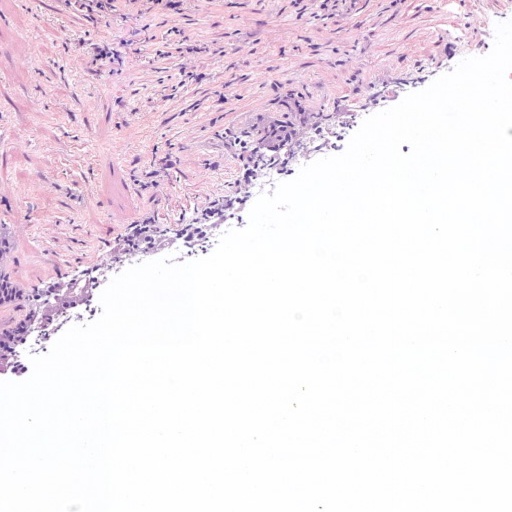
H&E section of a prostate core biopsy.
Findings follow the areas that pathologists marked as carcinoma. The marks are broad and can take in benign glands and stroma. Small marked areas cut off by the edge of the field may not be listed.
Diagnosis: prostatic adenocarcinoma
Gleason pattern 4: about 15% of the tissue
No cribriform glands.